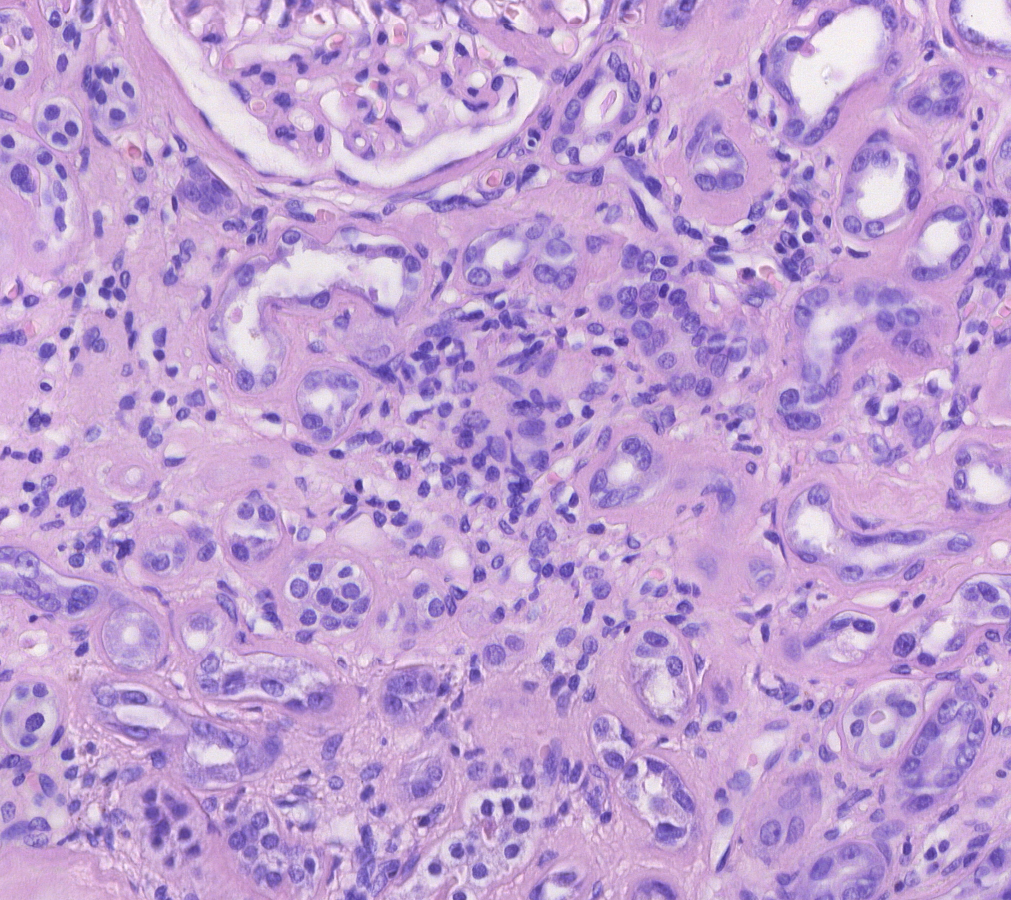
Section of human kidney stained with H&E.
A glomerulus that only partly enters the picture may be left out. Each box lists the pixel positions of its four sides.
Normal glomerulus: left=105, top=0, right=646, bottom=189 (cut by the edge)
One normal glomerulus.